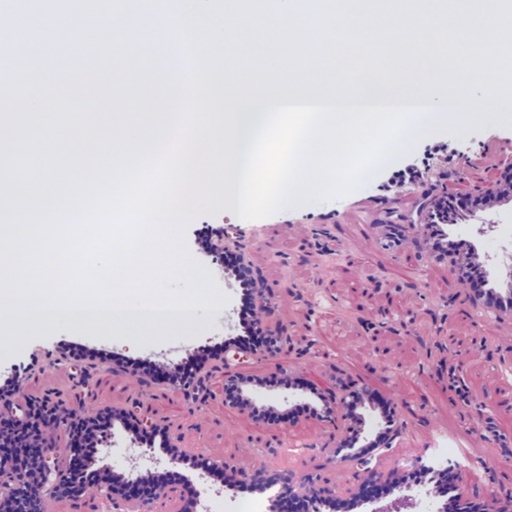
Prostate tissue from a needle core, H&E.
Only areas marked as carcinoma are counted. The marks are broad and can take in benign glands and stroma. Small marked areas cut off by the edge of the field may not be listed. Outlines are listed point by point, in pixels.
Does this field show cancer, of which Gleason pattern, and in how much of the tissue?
No carcinoma. Benign prostate.